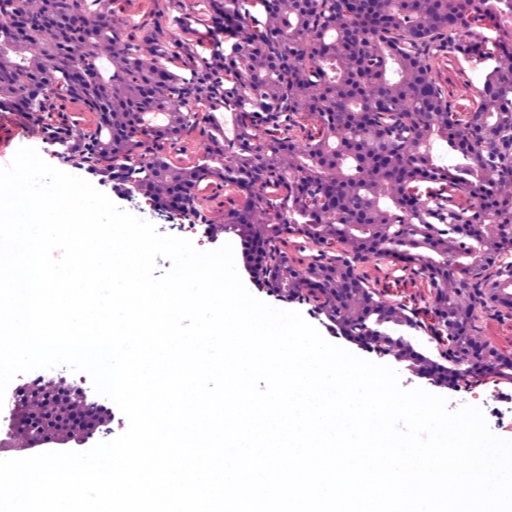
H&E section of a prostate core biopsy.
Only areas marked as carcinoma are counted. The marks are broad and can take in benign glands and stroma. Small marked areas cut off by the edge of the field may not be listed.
Adenocarcinoma of the prostate, Gleason pattern 4 in under 5% of the tissue.